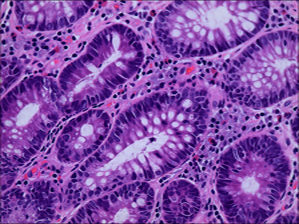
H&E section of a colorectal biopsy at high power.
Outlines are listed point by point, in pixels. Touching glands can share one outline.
Diagnosis: low-grade dysplasia (intraepithelial neoplasia).
Epithelium:
(129, 28) (118, 24) (103, 29) (62, 71) (59, 83) (36, 76) (0, 101) (0, 189) (12, 183) (14, 167) (37, 150) (61, 116) (101, 101) (138, 69) (141, 46)
(15, 57) (0, 58) (0, 93) (9, 86) (22, 71) (22, 63)
(48, 182) (33, 183) (26, 194) (19, 189) (11, 189) (1, 195) (0, 223) (49, 223) (56, 201)
(15, 11) (20, 23) (31, 30) (70, 26) (93, 0) (15, 0)
(107, 115) (101, 110) (92, 110) (72, 119) (57, 140) (58, 158) (65, 162) (76, 161) (96, 148) (107, 134)
(205, 92) (157, 93) (121, 114) (108, 141) (72, 175) (67, 203) (129, 179) (162, 174) (182, 161) (205, 127)
(153, 191) (147, 183) (124, 186) (112, 195) (85, 204) (69, 223) (145, 223) (152, 208)
(155, 31) (172, 55) (210, 55) (261, 28) (268, 0) (174, 0) (159, 13)
(190, 182) (179, 179) (167, 187) (163, 195) (163, 214) (167, 223) (188, 223) (199, 208) (198, 191)
(265, 135) (240, 141) (220, 157) (217, 190) (230, 223) (263, 223) (284, 188) (287, 161) (279, 145)
(298, 34) (285, 30) (266, 34) (235, 59) (224, 76) (226, 91) (233, 101) (259, 109) (298, 92)